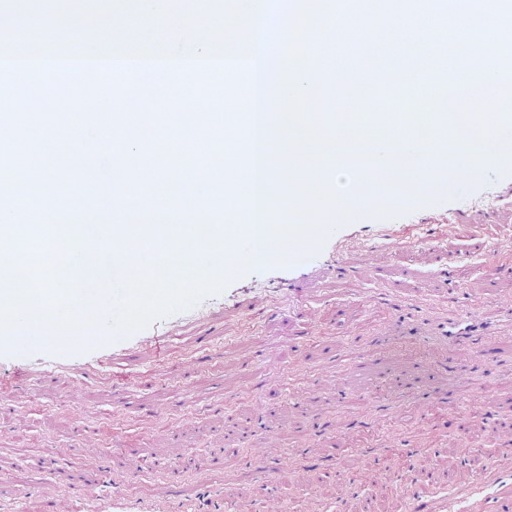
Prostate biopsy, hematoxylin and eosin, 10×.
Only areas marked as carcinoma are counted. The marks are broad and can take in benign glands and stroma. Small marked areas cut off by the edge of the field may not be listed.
Benign prostatic tissue; no carcinoma.